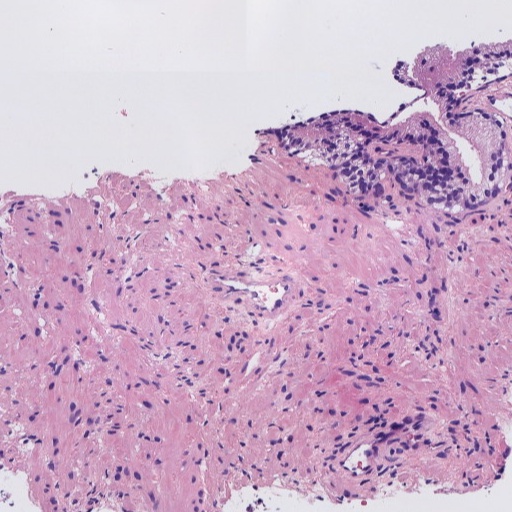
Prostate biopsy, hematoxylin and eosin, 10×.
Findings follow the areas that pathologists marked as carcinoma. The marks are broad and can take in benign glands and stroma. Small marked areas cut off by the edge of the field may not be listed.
No carcinoma. Benign prostate.